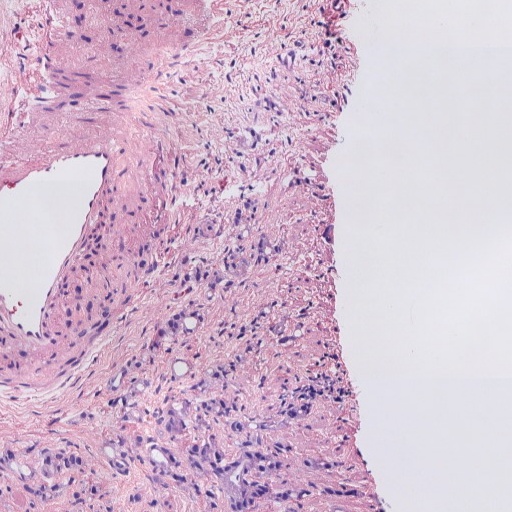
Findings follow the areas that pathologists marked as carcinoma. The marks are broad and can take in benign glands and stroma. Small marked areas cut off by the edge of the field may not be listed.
Prostate needle biopsy, H&E, 10×.
Adenocarcinoma of the prostate, Gleason pattern 5 in about 35% of the tissue.